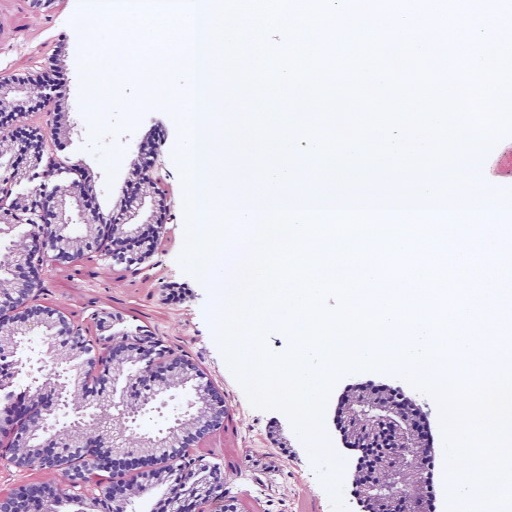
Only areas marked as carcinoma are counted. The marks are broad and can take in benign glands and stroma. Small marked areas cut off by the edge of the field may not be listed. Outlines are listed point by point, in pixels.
Prostate tissue from a needle core, H&E.
Adenocarcinoma, Gleason pattern 3 in about 90% of the tissue.
Pattern 3:
0,0 0,511 326,511 282,420 248,412 222,372 202,295 172,267 168,124 147,120 102,202 103,176 74,154 72,0